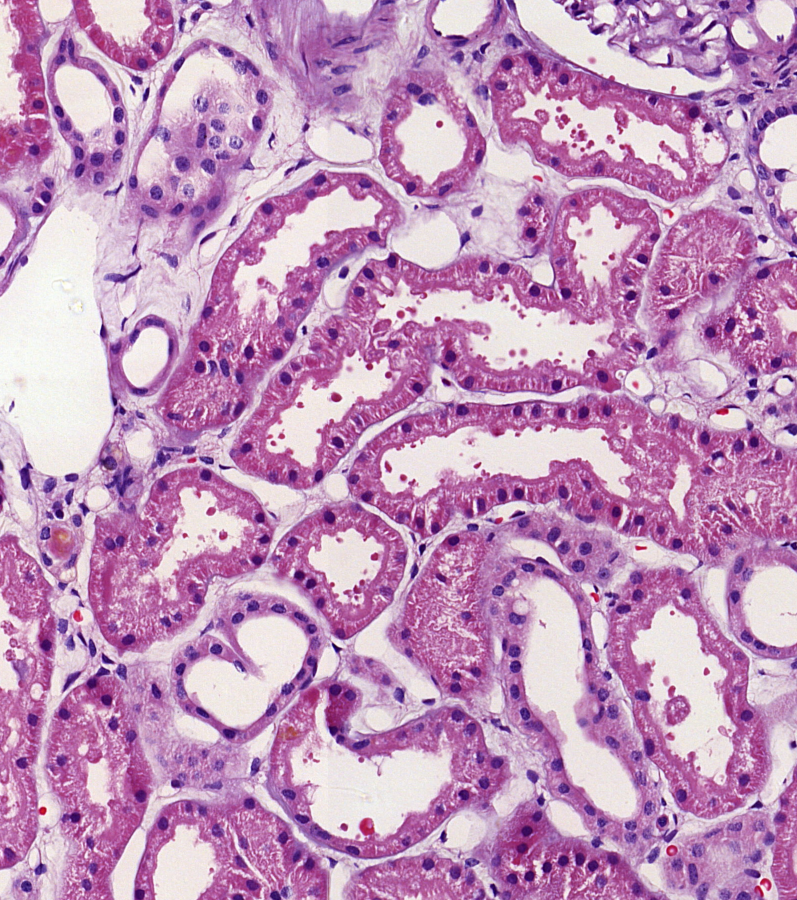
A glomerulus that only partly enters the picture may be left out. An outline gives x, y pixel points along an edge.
Renal histology.
No whole glomerulus in this field.